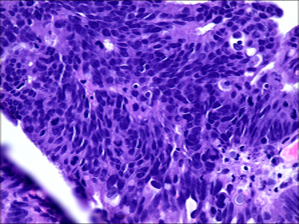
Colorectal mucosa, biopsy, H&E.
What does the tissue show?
Adenocarcinoma.